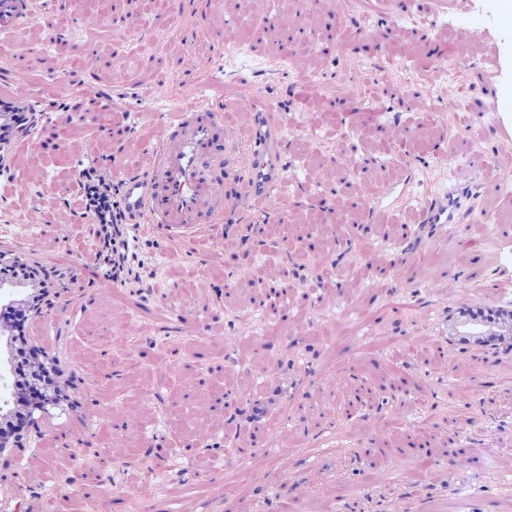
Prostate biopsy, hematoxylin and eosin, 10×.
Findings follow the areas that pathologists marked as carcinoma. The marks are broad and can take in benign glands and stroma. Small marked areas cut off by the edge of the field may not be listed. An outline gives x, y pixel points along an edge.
Benign prostatic tissue; no carcinoma.